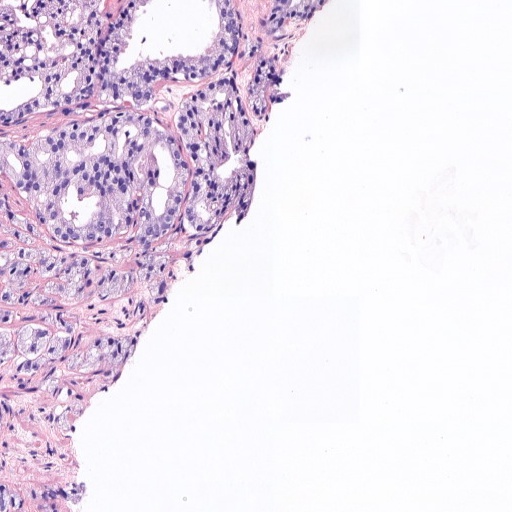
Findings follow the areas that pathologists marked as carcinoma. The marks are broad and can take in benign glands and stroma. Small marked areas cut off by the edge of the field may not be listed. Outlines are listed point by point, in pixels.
Prostate biopsy, hematoxylin and eosin, 10×.
Prostatic adenocarcinoma, Gleason pattern 4 in about 30% of the tissue.
Cribriform glands are present.
Pattern 4:
170,120 127,109 46,136 2,142 0,173 62,246 85,247 126,234 153,243 176,224 189,184 187,155
0,0 0,88 16,83 36,85 35,93 14,105 0,106 0,126 12,126 53,109 80,107 89,95 99,60 96,38 102,16 97,7 101,0